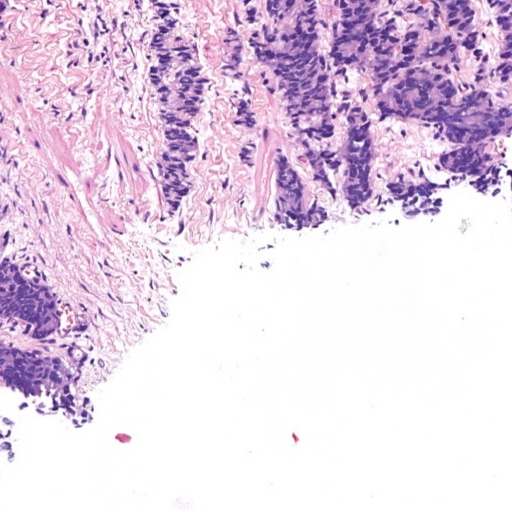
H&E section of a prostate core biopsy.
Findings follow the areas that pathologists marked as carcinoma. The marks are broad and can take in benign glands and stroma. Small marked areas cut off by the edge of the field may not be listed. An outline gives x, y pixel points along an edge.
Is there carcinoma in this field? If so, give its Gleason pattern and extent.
Yes: prostatic adenocarcinoma, Gleason pattern 5.
Pattern 5 in about 45% of the tissue.
Pattern 5:
0,206 0,335 23,338 38,345 59,342 65,332 60,308 28,263 19,259 11,261 10,234 0,232 9,224 11,212
150,0 150,70 166,152 150,171 156,218 164,224 176,224 201,162 201,120 211,95 228,78 237,87 233,115 247,122 230,147 243,168 260,159 251,94 255,78 288,115 289,133 271,170 273,202 285,232 308,231 314,195 339,203 344,182 347,214 364,215 372,197 376,130 385,121 443,140 470,139 435,161 434,170 446,181 480,183 500,171 511,141 511,108 488,92 495,76 511,91 511,0 240,0 242,27 238,32 222,27 226,62 209,78 199,71 197,48 176,14